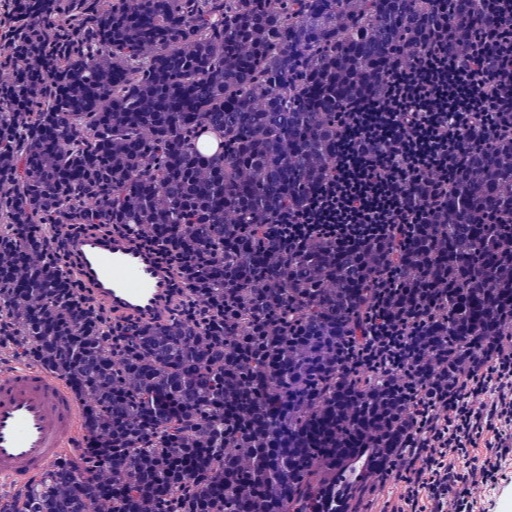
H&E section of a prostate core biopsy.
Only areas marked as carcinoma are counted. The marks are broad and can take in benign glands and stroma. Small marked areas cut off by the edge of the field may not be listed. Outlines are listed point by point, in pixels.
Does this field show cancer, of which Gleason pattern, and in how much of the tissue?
Yes: adenocarcinoma, Gleason pattern 5.
Pattern 5 in about 70% of the tissue.
Pattern 5:
0,217 0,369 20,362 36,351 55,303 61,265 55,240 44,231 24,228
0,0 0,185 182,113 219,117 274,165 334,136 451,149 511,134 511,0
471,178 416,155 256,207 179,275 213,304 178,339 62,320 55,360 113,448 68,511 325,511 478,314 494,217